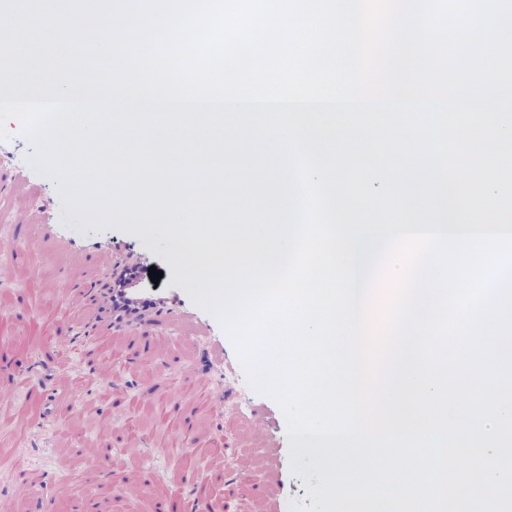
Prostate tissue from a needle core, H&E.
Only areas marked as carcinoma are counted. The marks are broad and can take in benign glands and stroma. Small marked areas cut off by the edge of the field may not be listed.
Benign prostatic tissue; no carcinoma.